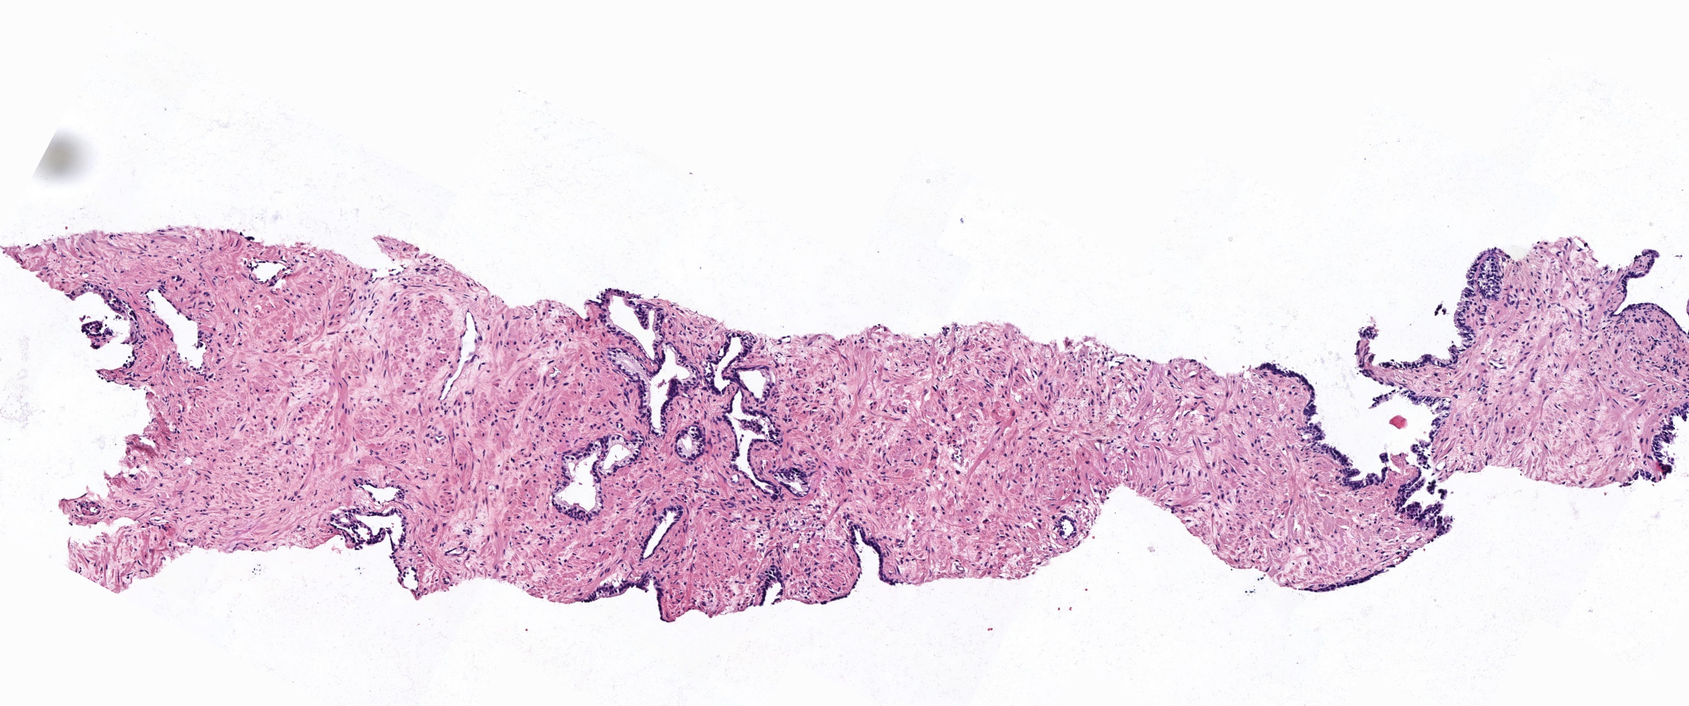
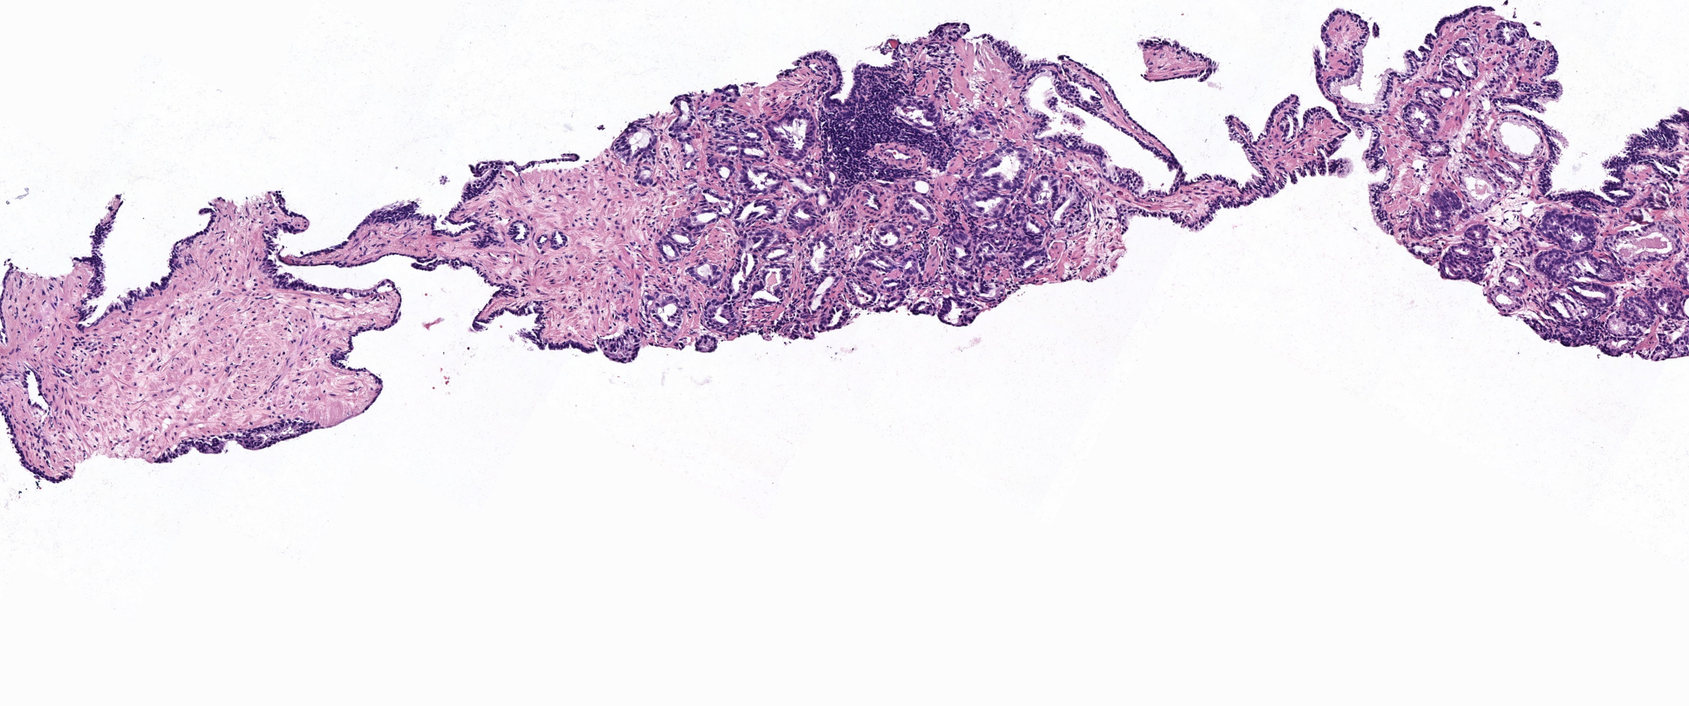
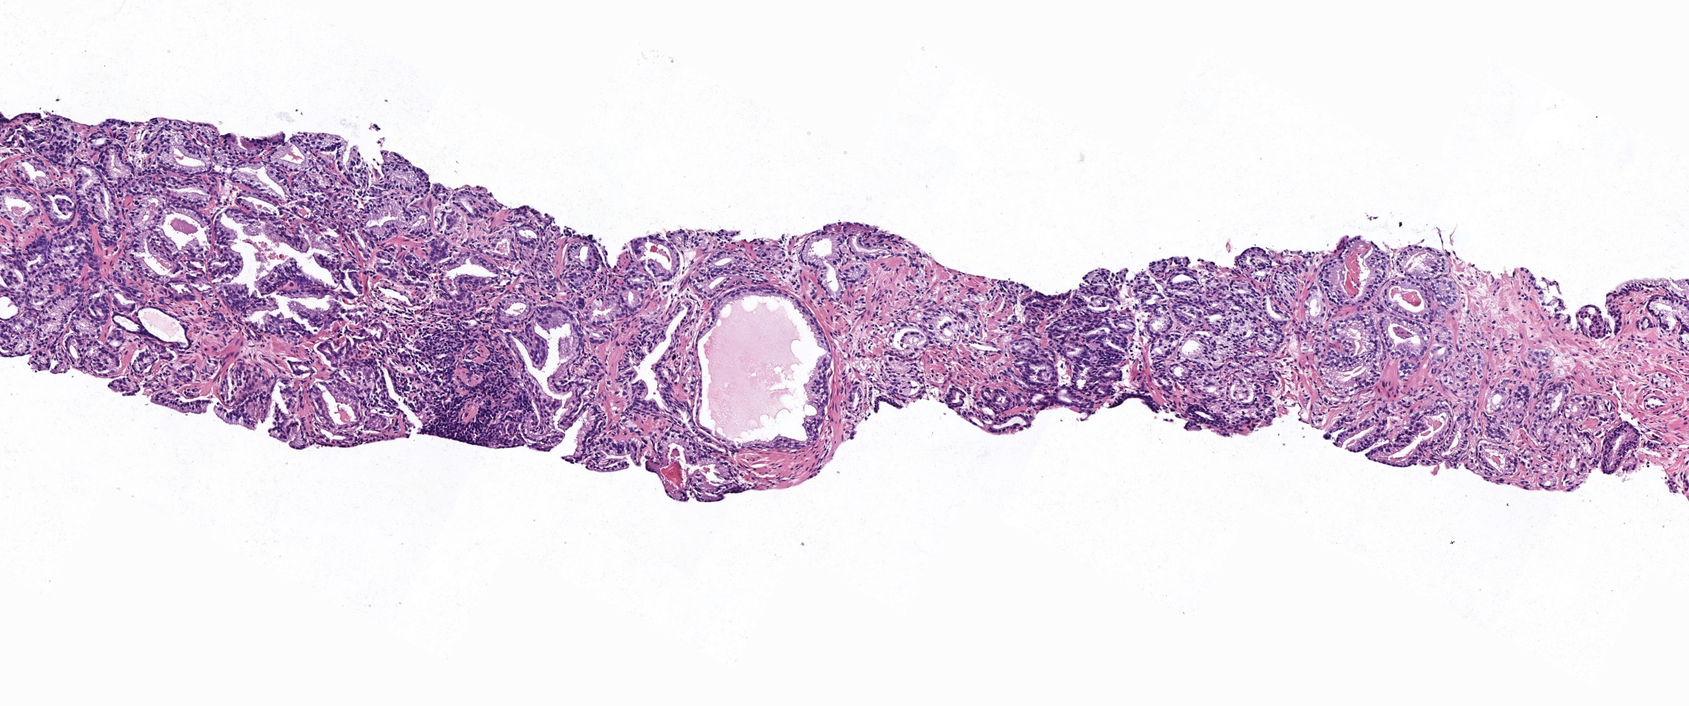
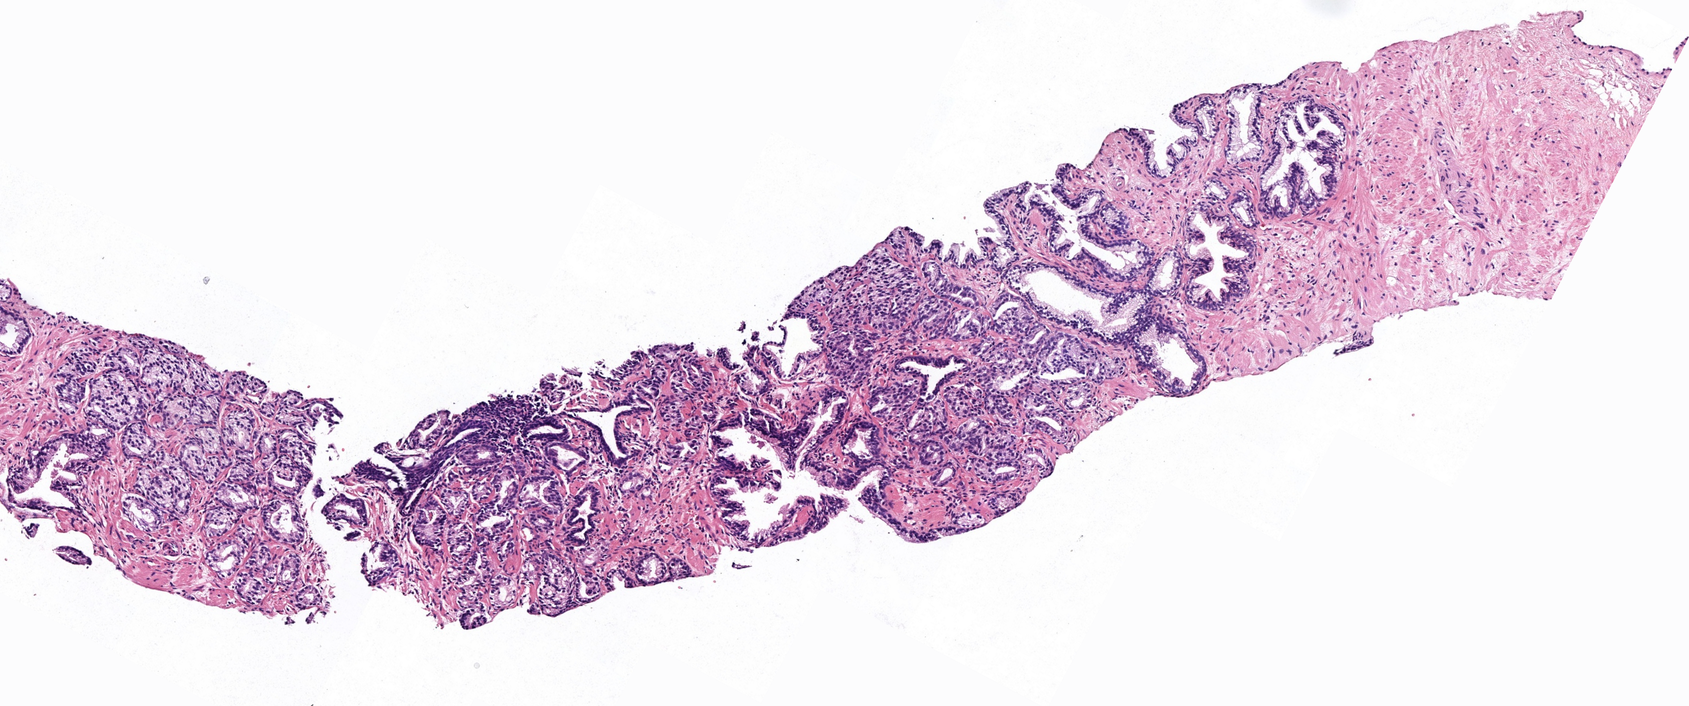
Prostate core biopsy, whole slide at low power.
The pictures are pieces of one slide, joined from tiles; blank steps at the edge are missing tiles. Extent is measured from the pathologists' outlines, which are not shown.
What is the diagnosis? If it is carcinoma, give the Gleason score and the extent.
Adenocarcinoma of the prostate, Gleason score 4+3=7, grade group 3.
Carcinoma involves about 10% of the tissue.
Pattern 4 makes up nearly all of the tumor.
Cribriform pattern 4 is present.